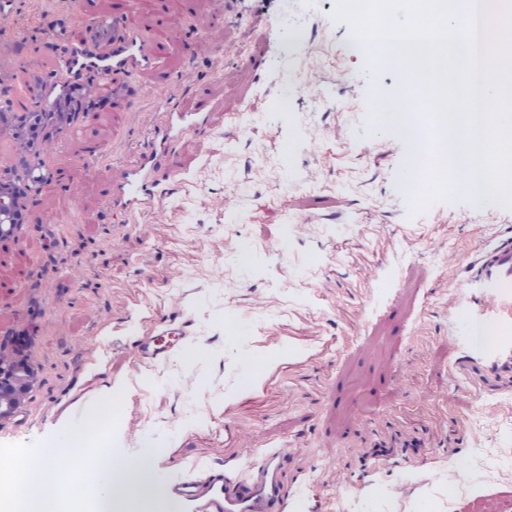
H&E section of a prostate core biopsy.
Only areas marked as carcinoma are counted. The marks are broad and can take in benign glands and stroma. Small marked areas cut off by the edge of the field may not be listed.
Diagnosis: adenocarcinoma of the prostate
Gleason pattern 4: about 10% of the tissue